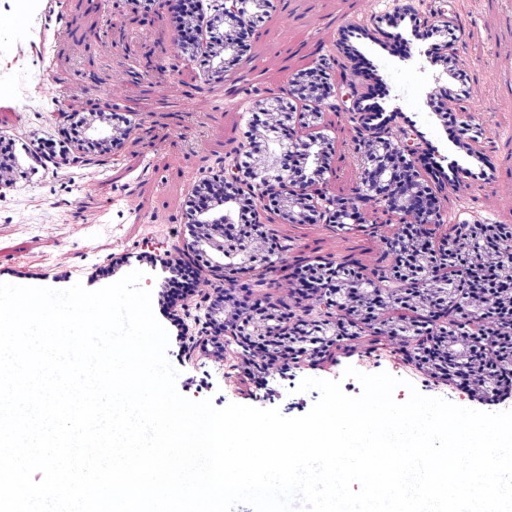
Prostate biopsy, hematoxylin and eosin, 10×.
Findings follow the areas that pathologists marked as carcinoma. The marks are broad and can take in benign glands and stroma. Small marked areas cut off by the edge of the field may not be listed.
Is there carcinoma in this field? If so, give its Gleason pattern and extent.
Yes: adenocarcinoma of the prostate, Gleason pattern 4.
Pattern 4 in about 45% of the tissue.